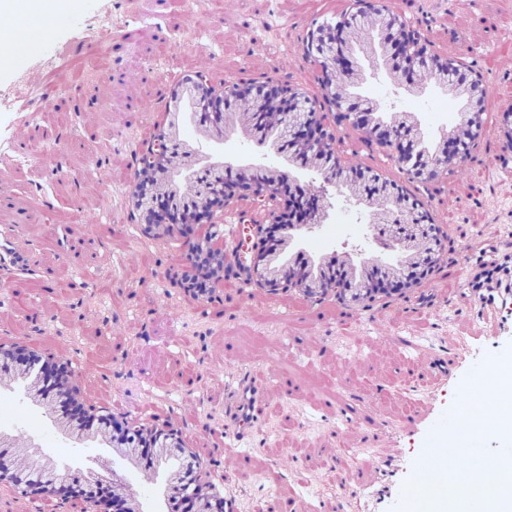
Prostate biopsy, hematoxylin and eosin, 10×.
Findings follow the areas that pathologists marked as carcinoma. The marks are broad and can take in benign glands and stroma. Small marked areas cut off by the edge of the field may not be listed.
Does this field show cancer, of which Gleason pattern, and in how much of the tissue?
Benign prostatic tissue; no carcinoma.